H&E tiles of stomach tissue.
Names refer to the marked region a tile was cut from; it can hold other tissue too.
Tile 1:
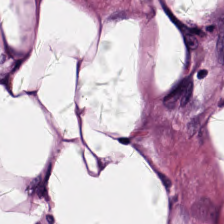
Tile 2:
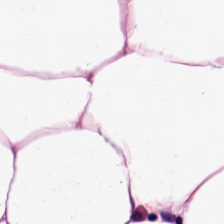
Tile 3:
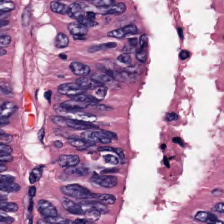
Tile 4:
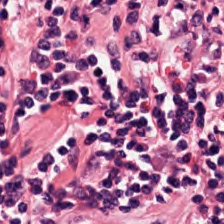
Tile 1: adipose tissue.
Tile 2: adipose tissue.
Tile 3: tumor epithelium.
Tile 4: lymphocyte aggregate.